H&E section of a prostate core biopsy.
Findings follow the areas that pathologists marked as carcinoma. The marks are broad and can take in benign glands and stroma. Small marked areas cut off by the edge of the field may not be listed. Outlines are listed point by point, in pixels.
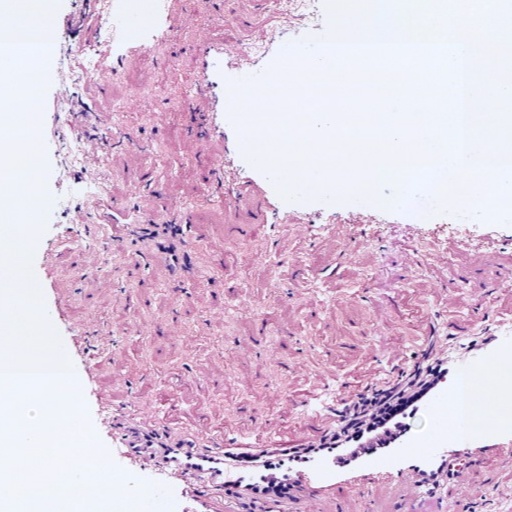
No carcinoma. Benign prostate.